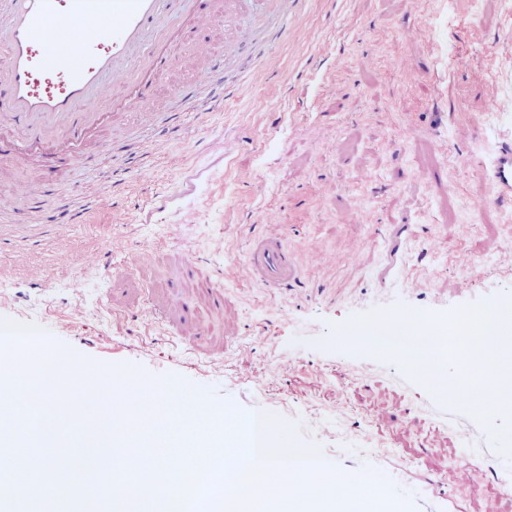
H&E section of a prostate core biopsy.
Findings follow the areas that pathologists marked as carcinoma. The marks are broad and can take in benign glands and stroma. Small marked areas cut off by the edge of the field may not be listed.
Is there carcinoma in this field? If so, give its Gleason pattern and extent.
Benign prostatic tissue; no carcinoma.